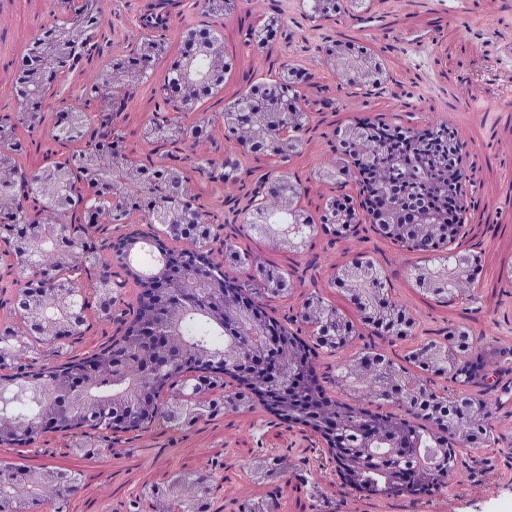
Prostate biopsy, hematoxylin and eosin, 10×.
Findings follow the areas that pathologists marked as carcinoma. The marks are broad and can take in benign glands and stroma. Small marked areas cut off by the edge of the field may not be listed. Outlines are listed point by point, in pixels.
Adenocarcinoma, Gleason pattern 4 in about 80% of the tissue.
There is a cribriform component.
Pattern 4:
222,405 211,396 169,403 146,430 131,437 71,441 60,458 0,458 0,511 76,511 91,479 93,487 93,473 100,463 131,458 154,441 209,424
0,374 0,434 7,437 46,426 136,423 162,374 213,364 242,375 281,415 320,426 367,486 405,489 437,475 446,463 433,441 411,426 337,406 328,374 303,339 197,261 154,287 137,331 109,356 67,371
0,1 0,369 128,312 105,238 136,227 209,258 313,337 366,402 511,484 511,348 469,303 511,276 511,248 463,247 473,159 454,128 414,121 437,82 424,27 375,53 346,27 380,0 270,5 242,43 261,0 208,0 193,19 194,0 144,0 104,62 126,0 57,0 67,10 37,18 11,54
340,495 308,449 264,443 217,462 175,463 141,476 120,511 280,511 270,495 241,491 248,487 281,487 299,511 340,511